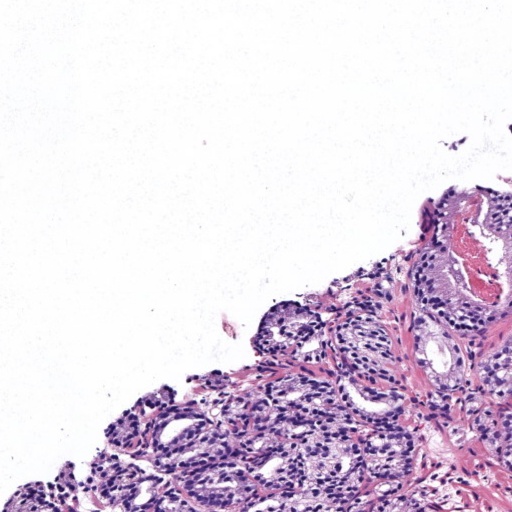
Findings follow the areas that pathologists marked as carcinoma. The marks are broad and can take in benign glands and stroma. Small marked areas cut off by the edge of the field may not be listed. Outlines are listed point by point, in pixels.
H&E section of a prostate core biopsy.
Prostatic adenocarcinoma, Gleason pattern 4 in about 55% of the tissue.
Cribriform pattern: absent.
Pattern 4:
394,335 366,304 274,305 249,361 160,406 91,487 35,482 2,511 426,511 408,496 421,453 400,421 410,399